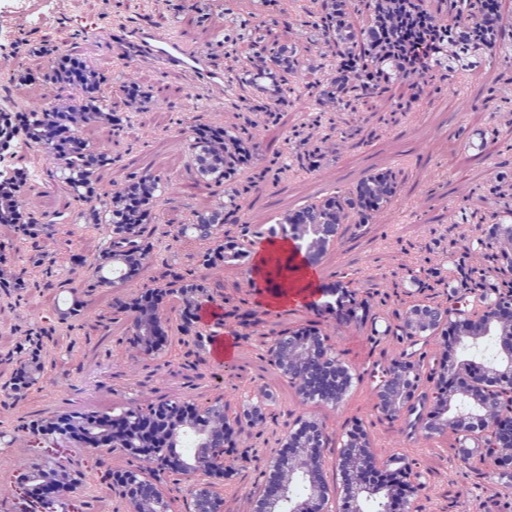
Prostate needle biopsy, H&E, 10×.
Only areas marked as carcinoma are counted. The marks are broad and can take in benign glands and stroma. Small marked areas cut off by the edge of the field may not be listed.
Diagnosis: prostatic adenocarcinoma
Gleason pattern 4: under 5% of the tissue